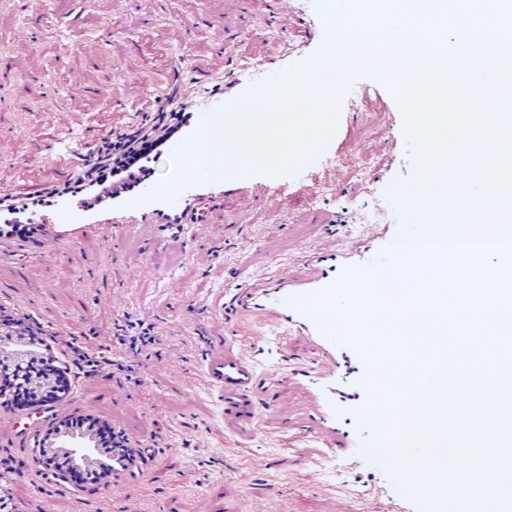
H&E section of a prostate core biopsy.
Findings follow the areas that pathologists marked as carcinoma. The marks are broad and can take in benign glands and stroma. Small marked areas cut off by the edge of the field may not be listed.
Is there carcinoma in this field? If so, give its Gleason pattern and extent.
No carcinoma. Benign prostate.